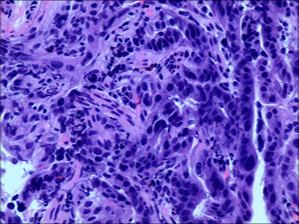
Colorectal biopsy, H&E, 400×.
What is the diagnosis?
Colorectal adenocarcinoma.